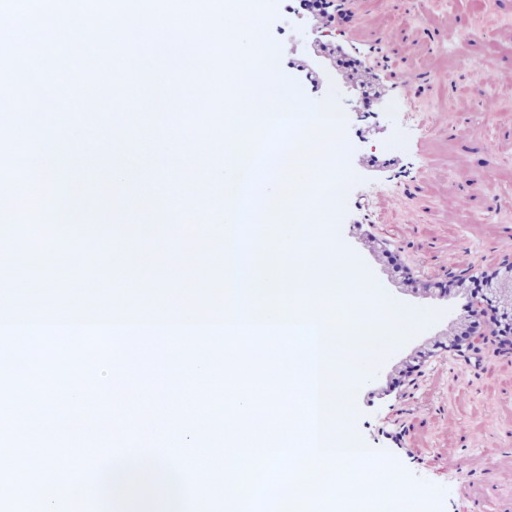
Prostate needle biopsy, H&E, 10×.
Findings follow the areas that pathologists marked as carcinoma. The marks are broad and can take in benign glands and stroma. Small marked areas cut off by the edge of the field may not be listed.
Benign prostatic tissue; no carcinoma.